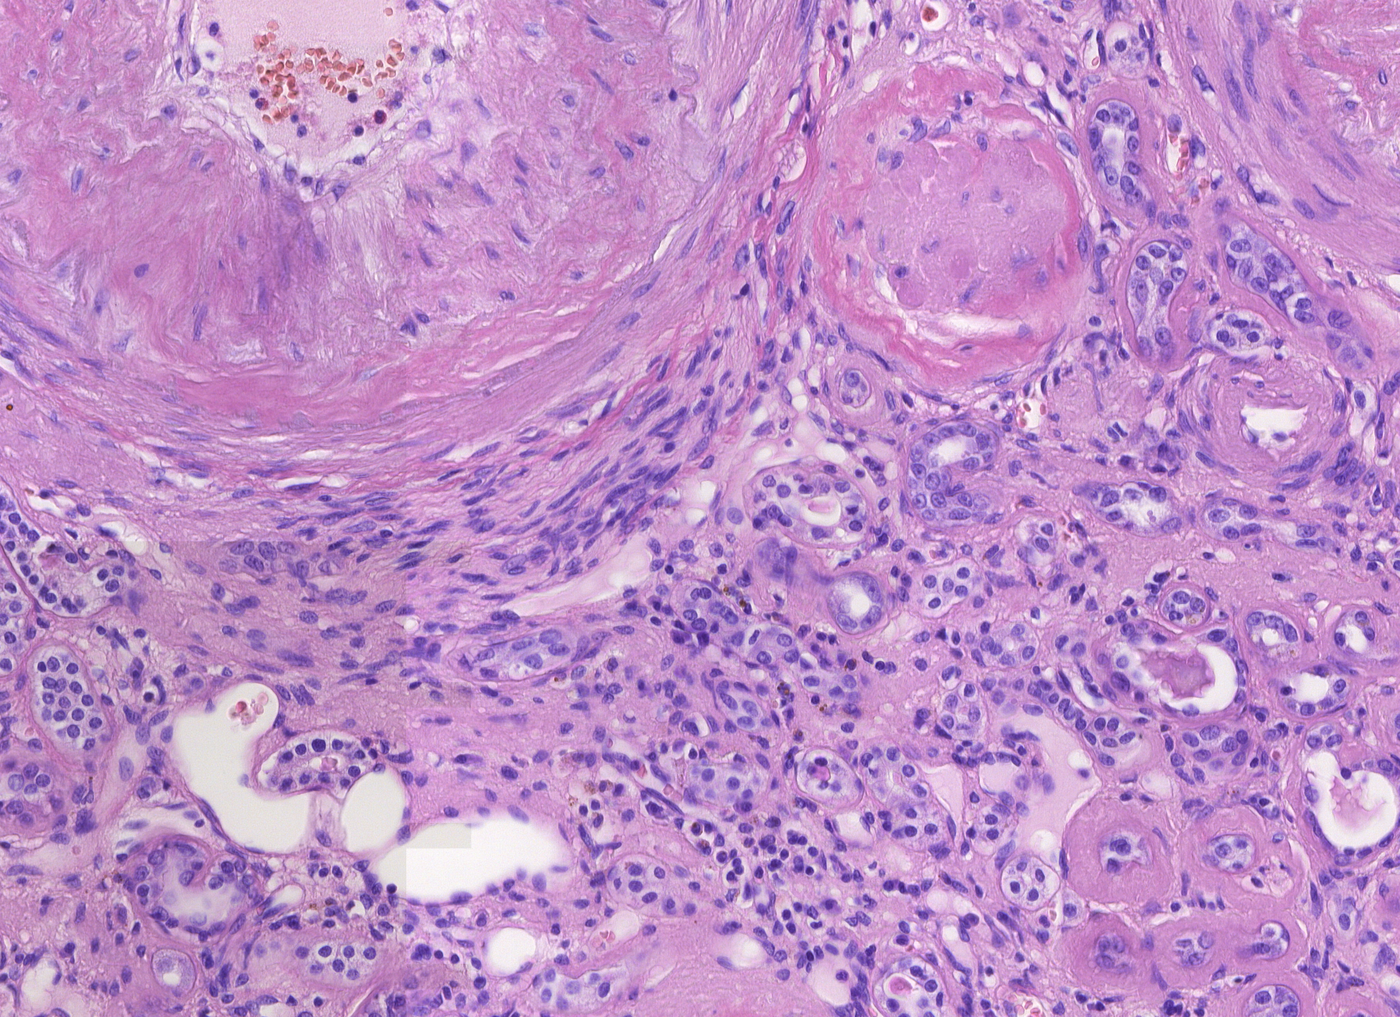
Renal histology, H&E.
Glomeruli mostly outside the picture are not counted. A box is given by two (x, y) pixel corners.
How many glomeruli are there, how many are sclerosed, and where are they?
One sclerotic glomerulus.
Sclerotic:
- (796, 51)-(1093, 396)